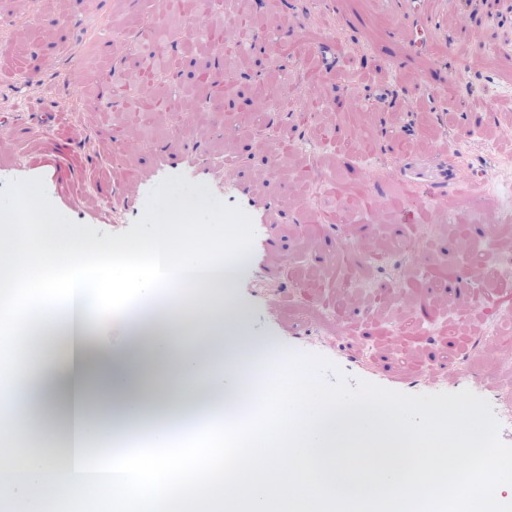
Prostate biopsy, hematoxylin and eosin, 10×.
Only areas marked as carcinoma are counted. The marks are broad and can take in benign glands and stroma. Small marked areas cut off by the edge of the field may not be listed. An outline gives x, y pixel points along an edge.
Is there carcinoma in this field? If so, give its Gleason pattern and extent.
Benign prostatic tissue; no carcinoma.